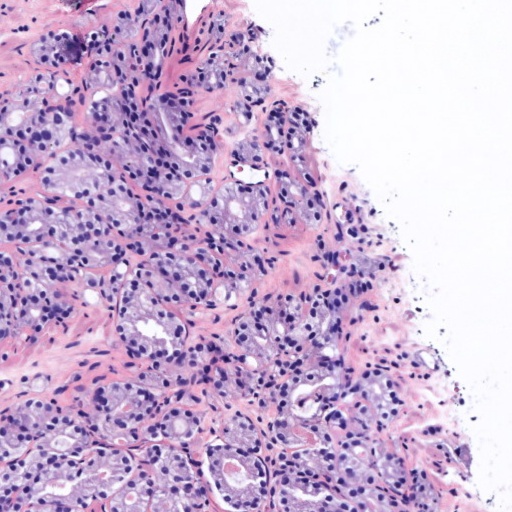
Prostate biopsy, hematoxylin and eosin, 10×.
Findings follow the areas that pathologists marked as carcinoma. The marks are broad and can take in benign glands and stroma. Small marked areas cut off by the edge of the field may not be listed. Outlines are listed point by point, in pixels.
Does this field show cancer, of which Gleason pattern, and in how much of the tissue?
Yes: adenocarcinoma, Gleason pattern 4.
Pattern 4 in about 85% of the tissue.
Pattern 4:
0,119 0,511 454,511 361,263 225,21 182,63 176,3 140,0